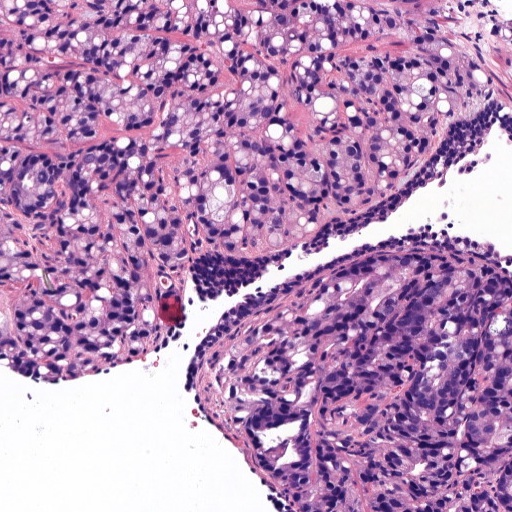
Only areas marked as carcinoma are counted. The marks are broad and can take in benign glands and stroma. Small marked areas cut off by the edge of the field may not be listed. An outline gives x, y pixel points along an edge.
Prostate biopsy, hematoxylin and eosin, 10×.
Diagnosis: adenocarcinoma of the prostate
Gleason pattern 4: about 20% of the tissue
Gleason pattern 5: about 20% of the tissue
Cribriform pattern: absent.
Pattern 4:
250,334 255,345 336,336 324,401 380,390 403,396 361,434 412,444 362,468 360,485 381,491 372,511 499,511 477,484 511,450 511,313 498,310 511,297 504,273 443,270 410,251 371,252 327,273
Pattern 5:
3,73 5,93 46,112 64,133 82,142 98,137 100,118 134,130 155,123 157,100 160,122 146,150 173,146 191,163 174,170 174,194 192,200 205,214 234,203 239,179 255,171 311,185 324,178 321,162 305,147 282,99 275,65 298,56 307,36 293,17 278,9 247,8 234,0 75,0 88,9 95,27 72,16 28,33 23,48 35,56 59,55 73,64 98,66 112,79 71,70 45,76 20,65